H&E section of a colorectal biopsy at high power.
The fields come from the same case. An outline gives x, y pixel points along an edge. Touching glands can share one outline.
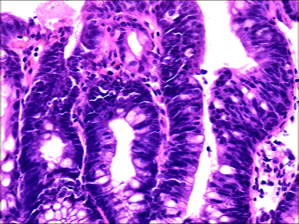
Glands in the picture above:
0,14 0,49 8,54 0,64 17,87 14,203 0,212 1,223 37,223 43,206 62,196 93,223 103,223 97,207 109,223 247,223 255,141 284,119 294,66 276,22 298,21 298,0 235,0 238,35 257,64 244,73 226,70 207,100 218,168 195,220 183,218 202,150 202,88 194,76 205,72 195,0 93,0 74,51 65,58 58,42 47,50 26,99 19,199 23,74 9,42 44,39 50,30; excluding 99,17 134,9 149,9 157,17 164,49 161,90 170,125 169,143 173,147 166,159 166,168 159,173 154,159 161,140 159,117 149,92 133,80 123,82 109,75 94,75 96,66 89,50 97,42 95,22
298,174 293,183 287,187 284,198 276,209 270,211 271,223 298,223
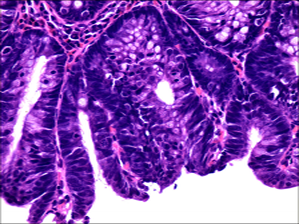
Glands in the picture above:
0,0 0,197 30,204 35,223 55,187 53,112 66,55 38,29 11,33 17,0
52,0 57,13 67,23 91,19 106,0
298,0 172,0 204,38 229,52 250,46 270,18 242,81 230,60 206,48 173,12 137,6 76,57 58,132 72,217 94,199 80,112 89,117 103,176 123,197 146,200 144,182 162,189 183,165 199,175 247,153 254,127 262,136 249,158 256,176 276,188 297,186 298,148 285,169 277,163 291,138 287,117 298,119
Impression: high-grade intraepithelial neoplasia.